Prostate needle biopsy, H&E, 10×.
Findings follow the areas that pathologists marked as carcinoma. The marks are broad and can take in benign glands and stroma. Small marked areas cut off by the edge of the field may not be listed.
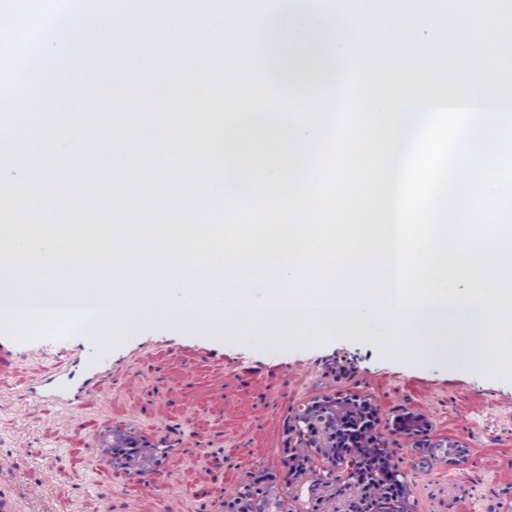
Adenocarcinoma, Gleason pattern 4 in about 40% of the tissue.
No cribriform glands.